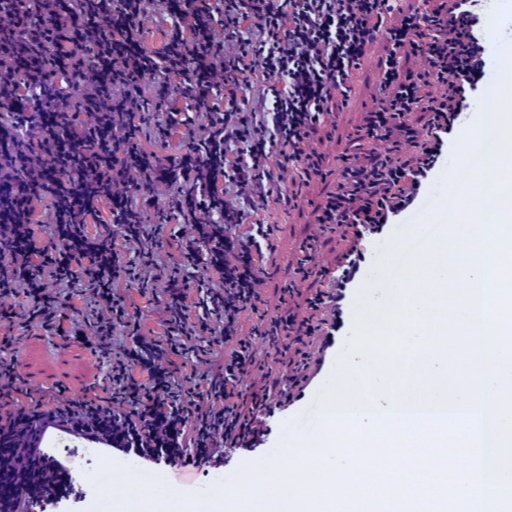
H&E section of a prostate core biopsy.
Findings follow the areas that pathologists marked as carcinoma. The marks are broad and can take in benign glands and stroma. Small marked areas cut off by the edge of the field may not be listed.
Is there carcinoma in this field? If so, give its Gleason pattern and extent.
Yes: adenocarcinoma of the prostate, Gleason pattern 5.
Pattern 5 in nearly all of the tissue.